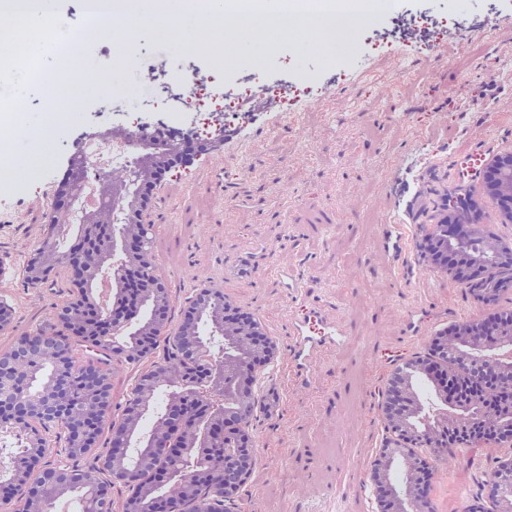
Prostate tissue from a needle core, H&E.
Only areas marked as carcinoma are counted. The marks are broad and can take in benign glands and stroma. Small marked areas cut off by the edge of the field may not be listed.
Diagnosis: adenocarcinoma of the prostate
Gleason pattern 3: about 65% of the tissue